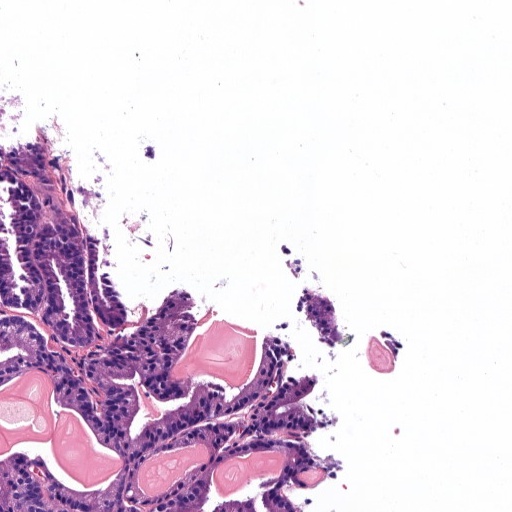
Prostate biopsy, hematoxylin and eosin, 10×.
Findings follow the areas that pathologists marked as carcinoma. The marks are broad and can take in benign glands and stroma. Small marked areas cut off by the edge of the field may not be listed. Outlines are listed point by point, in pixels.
Diagnosis: adenocarcinoma
Gleason pattern 4: about 60% of the tissue
Pattern 4:
(304, 386) (277, 390) (281, 370) (265, 347) (255, 384) (226, 399) (204, 385) (170, 387) (190, 340) (181, 293) (73, 370) (41, 320) (2, 312) (0, 511) (292, 511) (285, 486) (315, 471) (303, 444) (313, 423) (295, 409)